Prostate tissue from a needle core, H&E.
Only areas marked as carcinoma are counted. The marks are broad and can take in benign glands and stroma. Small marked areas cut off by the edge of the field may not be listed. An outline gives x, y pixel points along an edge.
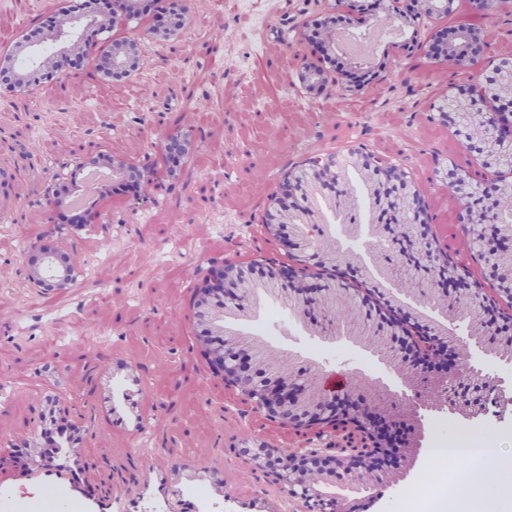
Prostatic adenocarcinoma, Gleason pattern 3 in about 25% of the tissue.
Pattern 3:
0,120 16,104 44,104 88,82 100,91 134,87 151,51 171,49 193,22 193,0 55,2 0,42
511,0 308,0 306,23 278,47 297,58 297,63 281,76 280,92 264,94 244,108 164,136 160,142 128,141 66,164 45,198 43,229 22,258 18,281 59,313 64,331 86,365 63,370 49,365 26,377 26,391 35,401 18,420 26,469 39,479 64,482 71,493 89,493 87,443 110,440 136,448 151,436 145,411 153,387 151,368 122,353 95,311 66,285 80,276 72,245 130,198 184,187 192,160 204,144 281,98 299,96 309,104 323,104 333,97 336,79 347,91 370,98 393,82 397,69 411,58 422,58 440,69 458,69 470,63 486,48 489,37 479,27 468,27 467,17 471,12 511,13